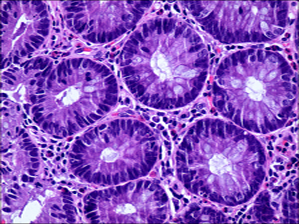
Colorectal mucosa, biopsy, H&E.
This is low-grade dysplasia (intraepithelial neoplasia).